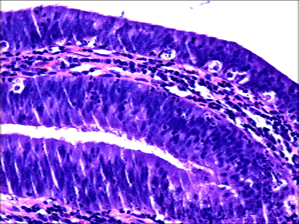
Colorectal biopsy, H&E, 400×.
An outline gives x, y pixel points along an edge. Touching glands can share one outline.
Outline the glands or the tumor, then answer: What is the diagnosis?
Epithelium:
(0, 11) (0, 40) (9, 44) (6, 55) (17, 55) (38, 45) (55, 46) (63, 39) (74, 44) (96, 37) (95, 47) (147, 56) (173, 49) (178, 53) (174, 62) (202, 66) (214, 59) (221, 63) (223, 71) (232, 68) (247, 72) (250, 77) (241, 84) (243, 88) (260, 95) (274, 91) (277, 109) (298, 121) (298, 83) (234, 42) (61, 6)
(0, 79) (0, 123) (58, 129) (97, 120) (166, 149) (184, 166) (104, 142) (0, 134) (0, 193) (158, 210) (183, 223) (298, 223) (298, 184) (224, 115) (116, 77)
High-grade dysplasia (intraepithelial neoplasia).